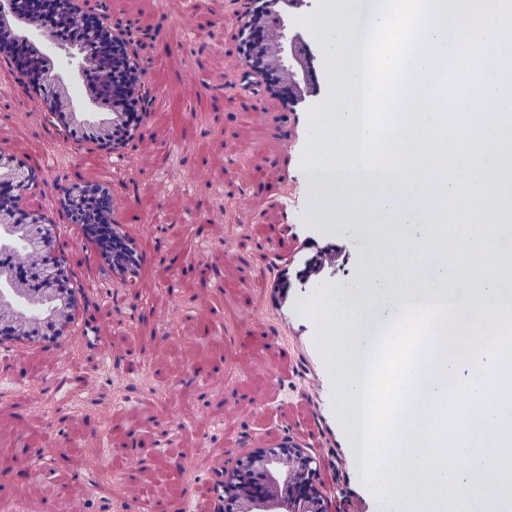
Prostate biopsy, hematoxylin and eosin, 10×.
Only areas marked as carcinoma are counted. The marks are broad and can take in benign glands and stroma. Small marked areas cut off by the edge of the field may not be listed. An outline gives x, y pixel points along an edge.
Benign prostatic tissue; no carcinoma.